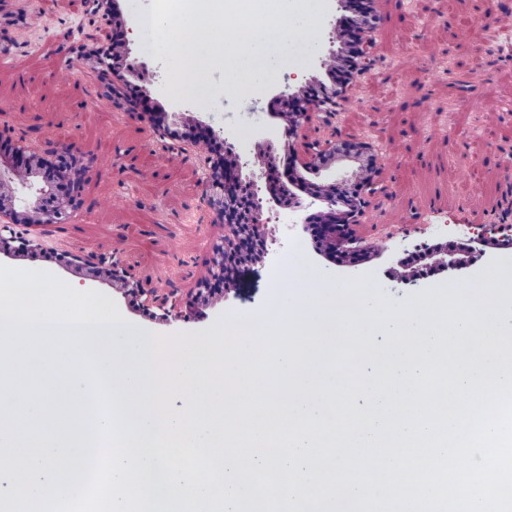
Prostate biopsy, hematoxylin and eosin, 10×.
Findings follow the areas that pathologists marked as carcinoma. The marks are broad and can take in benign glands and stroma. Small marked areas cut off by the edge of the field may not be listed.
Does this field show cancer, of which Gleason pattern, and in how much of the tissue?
Benign prostatic tissue; no carcinoma.